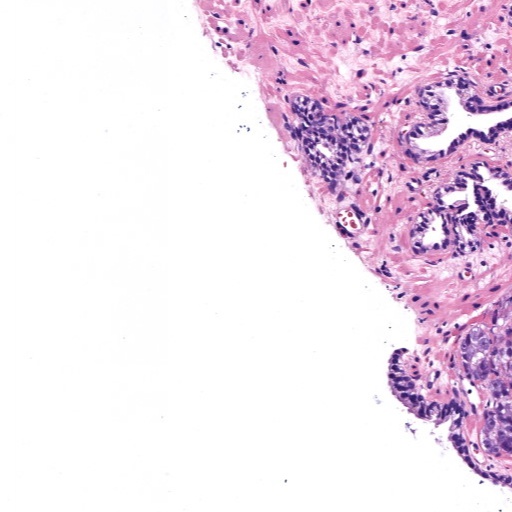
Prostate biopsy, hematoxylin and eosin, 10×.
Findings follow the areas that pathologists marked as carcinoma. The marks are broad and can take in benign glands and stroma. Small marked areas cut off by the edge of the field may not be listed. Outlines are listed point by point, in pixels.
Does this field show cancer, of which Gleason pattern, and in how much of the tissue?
Yes: adenocarcinoma of the prostate, Gleason pattern 4.
Pattern 4 in about 5% of the tissue.
Pattern 4:
511,286 472,316 461,336 460,350 466,371 484,386 485,447 506,462 511,462